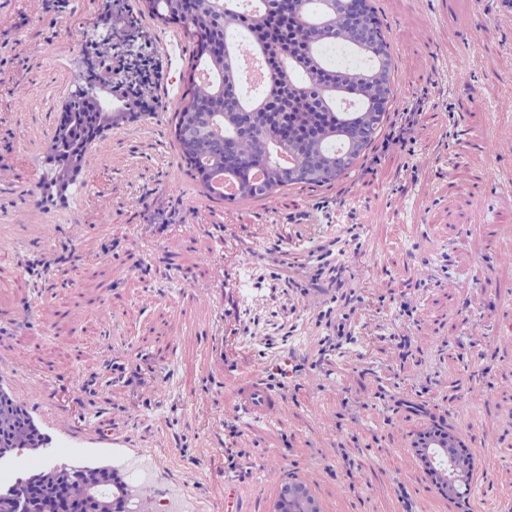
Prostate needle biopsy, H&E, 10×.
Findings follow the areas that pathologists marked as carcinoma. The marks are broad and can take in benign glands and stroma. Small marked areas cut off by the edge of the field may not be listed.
Diagnosis: adenocarcinoma of the prostate
Gleason pattern 4: about 35% of the tissue
Cribriform glands are present.